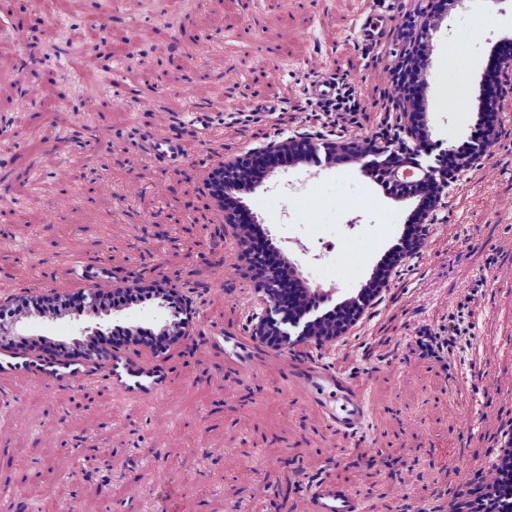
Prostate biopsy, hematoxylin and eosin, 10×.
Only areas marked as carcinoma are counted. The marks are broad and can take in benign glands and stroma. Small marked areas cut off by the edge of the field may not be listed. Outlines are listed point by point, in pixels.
Benign prostatic tissue; no carcinoma.